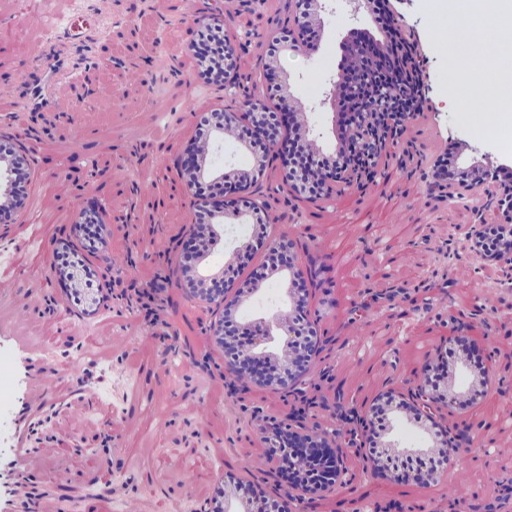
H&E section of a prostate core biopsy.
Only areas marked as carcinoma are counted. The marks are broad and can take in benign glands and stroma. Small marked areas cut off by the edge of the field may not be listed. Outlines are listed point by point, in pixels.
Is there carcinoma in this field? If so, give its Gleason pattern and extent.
No carcinoma. Benign prostate.